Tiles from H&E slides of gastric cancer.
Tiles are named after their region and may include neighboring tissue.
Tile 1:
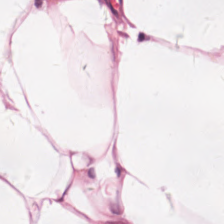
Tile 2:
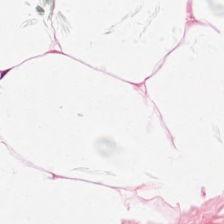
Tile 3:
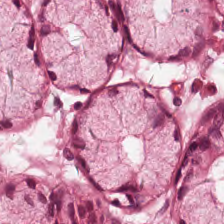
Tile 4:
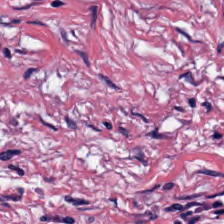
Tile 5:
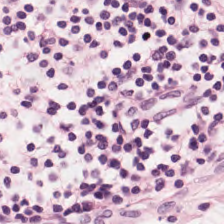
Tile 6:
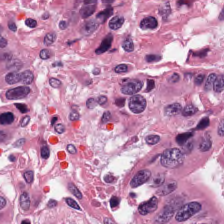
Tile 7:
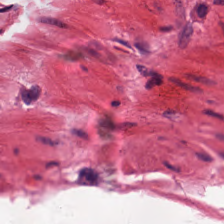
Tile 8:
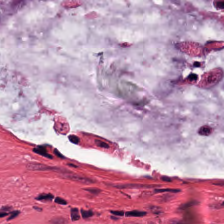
Tile 1: adipose tissue.
Tile 2: adipose tissue.
Tile 3: normal mucosa.
Tile 4: stroma.
Tile 5: lymphocyte aggregate.
Tile 6: tumor epithelium.
Tile 7: muscle.
Tile 8: mucus.